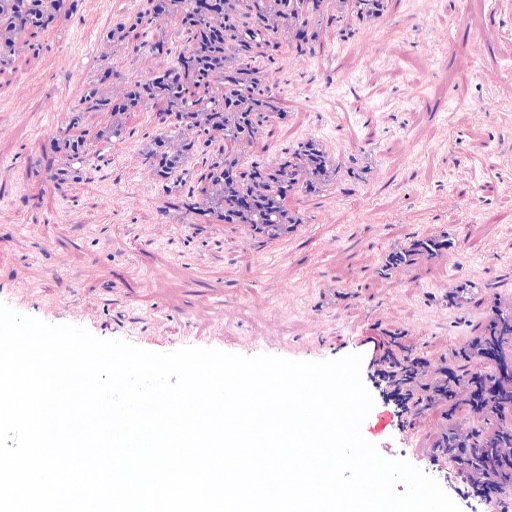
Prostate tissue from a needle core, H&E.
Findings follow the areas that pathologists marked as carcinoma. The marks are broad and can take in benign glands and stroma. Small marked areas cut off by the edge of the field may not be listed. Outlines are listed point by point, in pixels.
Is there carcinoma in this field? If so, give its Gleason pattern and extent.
Yes: adenocarcinoma, Gleason pattern 5.
Pattern 5 in about 30% of the tissue.
Pattern 5:
74,0 0,0 0,97 47,48
19,169 23,188 47,194 73,164 95,161 130,141 148,153 145,177 154,190 144,213 175,222 224,223 241,231 253,249 275,253 308,229 289,198 306,208 339,195 368,201 379,183 375,150 360,147 334,169 329,152 311,141 242,176 257,159 292,141 306,121 300,110 273,102 276,83 269,74 287,58 296,66 324,51 325,27 334,60 348,60 365,38 388,30 400,10 372,0 121,0 104,40 65,91 58,117